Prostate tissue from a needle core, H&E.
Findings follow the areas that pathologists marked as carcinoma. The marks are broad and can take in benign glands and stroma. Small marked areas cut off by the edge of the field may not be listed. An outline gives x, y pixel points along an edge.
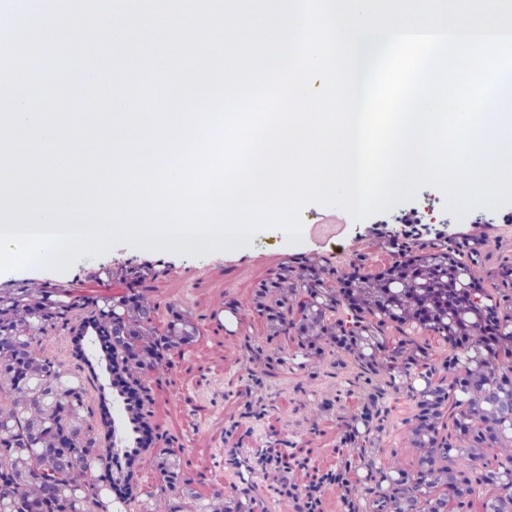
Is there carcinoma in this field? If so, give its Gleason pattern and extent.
Yes: adenocarcinoma, Gleason pattern 4.
Pattern 4 in about 80% of the tissue.
No cribriform glands.
Pattern 4:
1,299 0,511 134,511 100,470 94,389 63,348 89,292 61,284
511,236 321,247 230,283 206,318 243,363 204,482 188,476 168,389 212,333 176,296 176,266 122,263 120,290 97,311 146,368 164,417 142,511 370,511 359,481 379,511 511,511